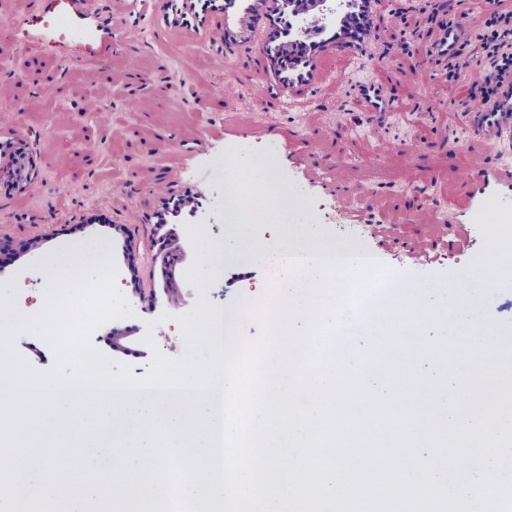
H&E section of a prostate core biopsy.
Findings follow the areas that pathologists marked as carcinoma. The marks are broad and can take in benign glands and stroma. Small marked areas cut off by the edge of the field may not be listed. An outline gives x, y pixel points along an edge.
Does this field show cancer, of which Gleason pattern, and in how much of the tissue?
Benign prostatic tissue; no carcinoma.